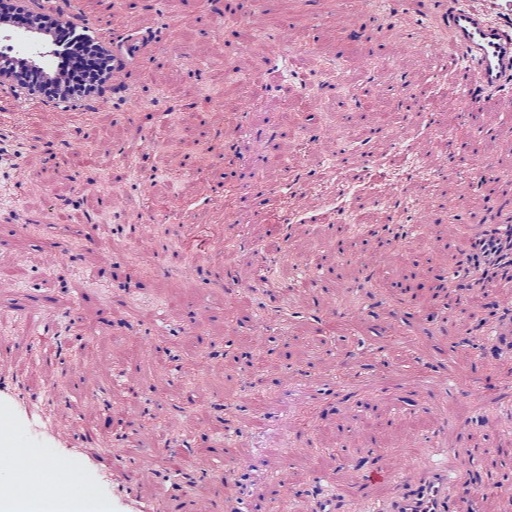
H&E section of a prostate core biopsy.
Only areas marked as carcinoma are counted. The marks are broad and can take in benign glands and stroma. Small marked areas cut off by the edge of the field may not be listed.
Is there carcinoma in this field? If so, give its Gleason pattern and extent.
Benign prostatic tissue; no carcinoma.